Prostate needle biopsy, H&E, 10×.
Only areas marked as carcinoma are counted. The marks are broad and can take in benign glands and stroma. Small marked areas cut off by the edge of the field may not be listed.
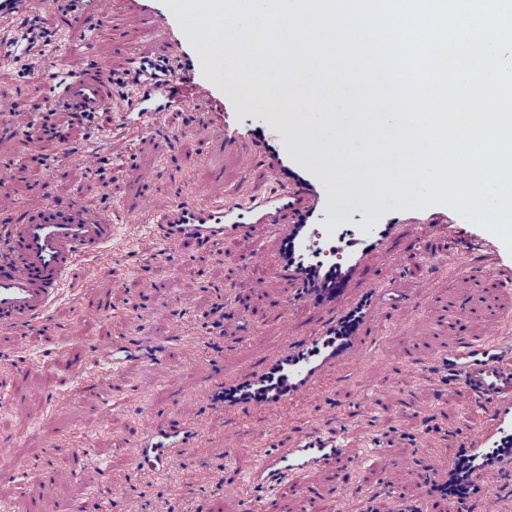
Benign prostatic tissue; no carcinoma.